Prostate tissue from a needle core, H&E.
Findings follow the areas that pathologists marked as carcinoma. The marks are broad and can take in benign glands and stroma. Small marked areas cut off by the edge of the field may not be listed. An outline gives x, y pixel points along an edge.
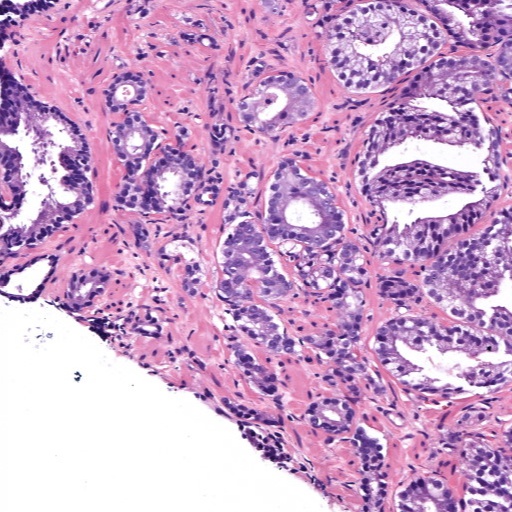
Adenocarcinoma of the prostate, Gleason pattern 3 in about 5% of the tissue.
Pattern 3:
120,70 109,78 104,97 106,106 116,116 109,130 112,151 127,169 130,181 145,171 147,157 157,146 159,136 141,112 149,93 147,78 137,70
264,74 257,80 254,93 244,94 232,106 242,122 269,133 276,147 278,169 267,205 270,239 274,245 292,239 309,245 332,245 348,229 349,216 330,184 301,168 293,143 293,126 317,115 322,103 299,77